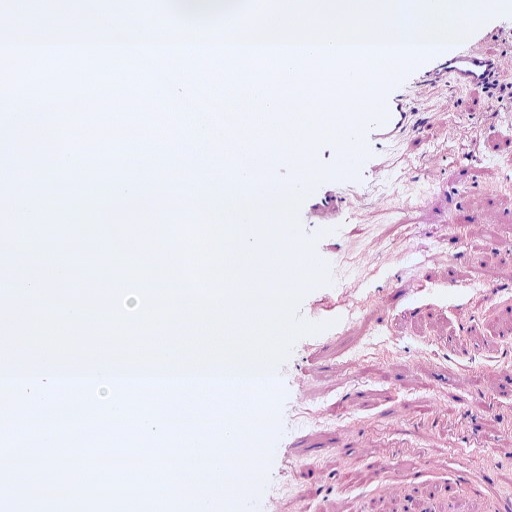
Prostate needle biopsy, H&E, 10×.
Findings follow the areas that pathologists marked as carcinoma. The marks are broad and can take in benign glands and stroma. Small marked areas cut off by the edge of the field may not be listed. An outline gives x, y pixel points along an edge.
Benign prostatic tissue; no carcinoma.